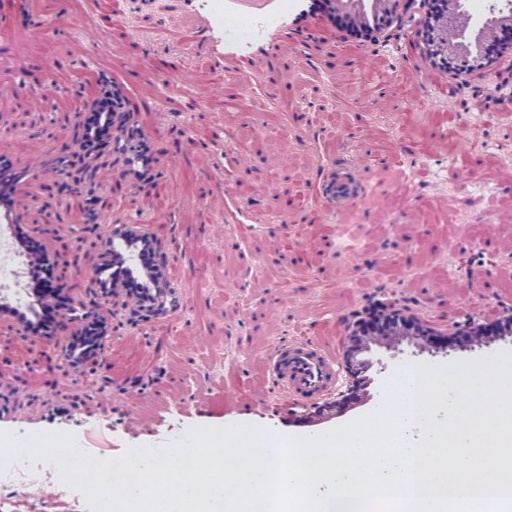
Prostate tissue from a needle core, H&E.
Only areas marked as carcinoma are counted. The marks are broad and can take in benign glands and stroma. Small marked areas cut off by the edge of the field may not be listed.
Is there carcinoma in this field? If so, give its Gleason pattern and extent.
No carcinoma. Benign prostate.